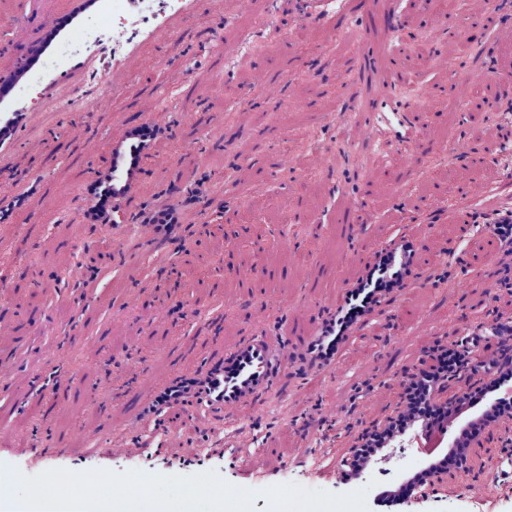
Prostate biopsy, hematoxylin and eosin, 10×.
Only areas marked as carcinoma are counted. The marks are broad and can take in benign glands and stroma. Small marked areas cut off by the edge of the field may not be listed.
No carcinoma. Benign prostate.